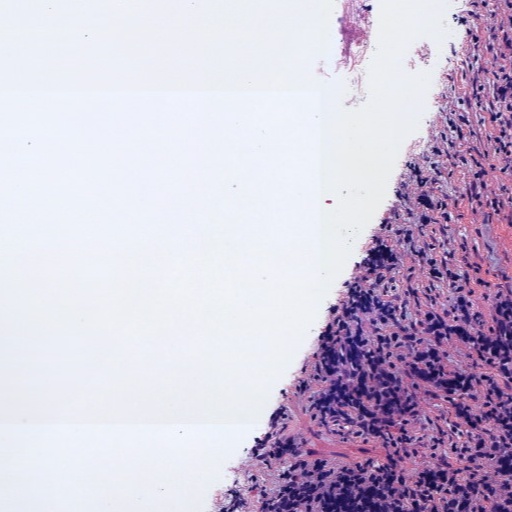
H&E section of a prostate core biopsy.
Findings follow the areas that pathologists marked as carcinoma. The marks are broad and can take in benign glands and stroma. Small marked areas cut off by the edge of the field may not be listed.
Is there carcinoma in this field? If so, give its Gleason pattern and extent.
Yes: adenocarcinoma of the prostate, Gleason pattern 5.
Pattern 5 in about 90% of the tissue.